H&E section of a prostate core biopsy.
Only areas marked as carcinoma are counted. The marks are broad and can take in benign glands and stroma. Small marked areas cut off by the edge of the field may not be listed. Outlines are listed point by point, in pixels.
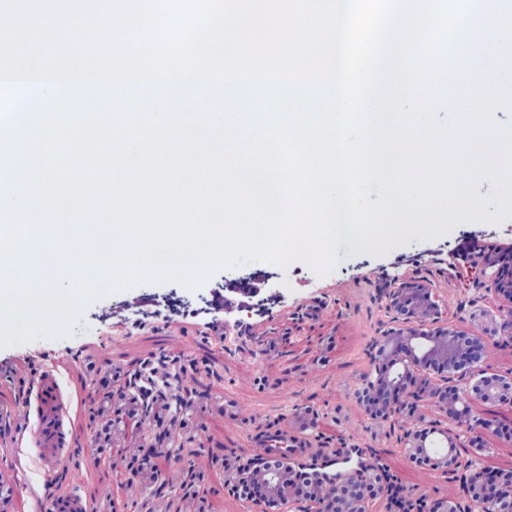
Adenocarcinoma of the prostate, Gleason pattern 4 in about 85% of the tissue.
Cribriform pattern: absent.
Pattern 4:
511,268 1,365 0,511 511,511